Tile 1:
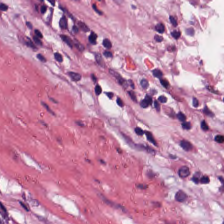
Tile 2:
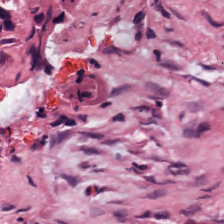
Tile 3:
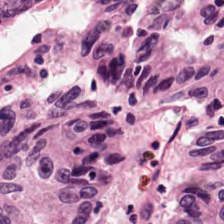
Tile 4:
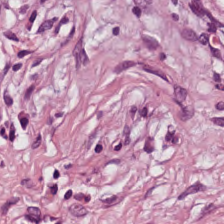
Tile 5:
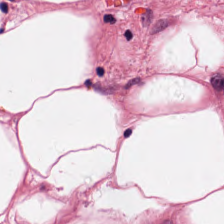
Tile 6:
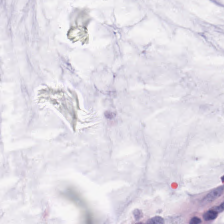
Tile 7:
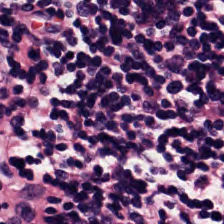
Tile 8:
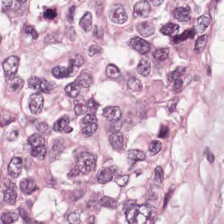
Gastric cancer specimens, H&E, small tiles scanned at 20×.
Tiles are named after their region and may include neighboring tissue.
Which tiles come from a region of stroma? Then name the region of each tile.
Tiles 2 and 4.
Tile 1: muscle.
Tile 2: stroma.
Tile 3: tumor epithelium.
Tile 4: stroma.
Tile 5: adipose tissue.
Tile 6: mucus.
Tile 7: lymphocyte aggregate.
Tile 8: tumor epithelium.